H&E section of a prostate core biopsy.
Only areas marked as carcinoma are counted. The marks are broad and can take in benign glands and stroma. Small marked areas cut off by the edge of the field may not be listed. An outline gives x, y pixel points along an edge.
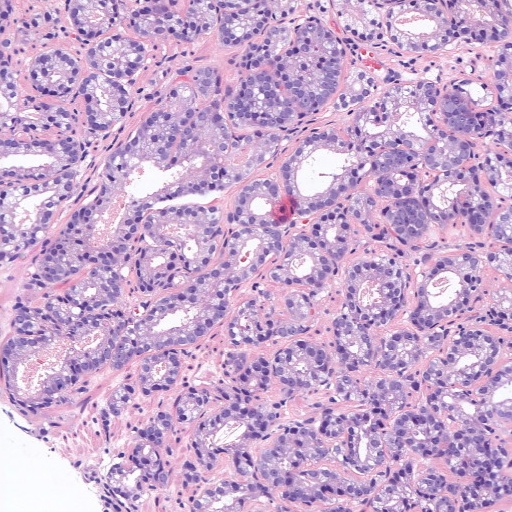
Adenocarcinoma, Gleason pattern 3 in nearly all of the tissue.
Pattern 3:
(0, 0) (0, 419) (98, 511) (511, 511) (511, 0)